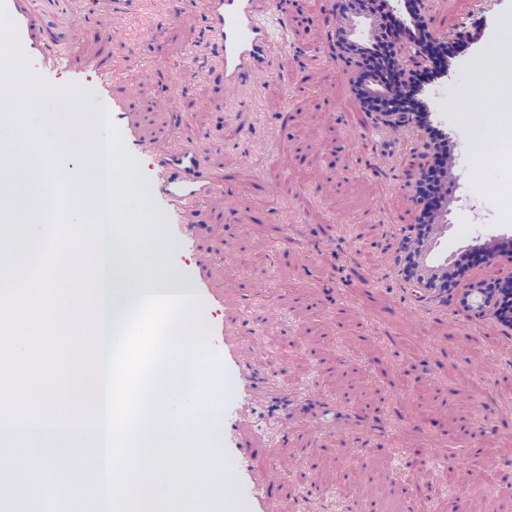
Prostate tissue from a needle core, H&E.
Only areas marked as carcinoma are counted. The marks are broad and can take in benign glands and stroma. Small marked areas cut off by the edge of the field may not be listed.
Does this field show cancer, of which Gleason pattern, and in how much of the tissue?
No carcinoma. Benign prostate.